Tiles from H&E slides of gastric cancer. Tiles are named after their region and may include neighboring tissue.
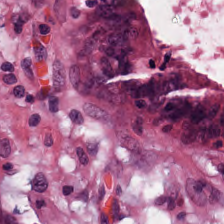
Tissue type: tumor epithelium.
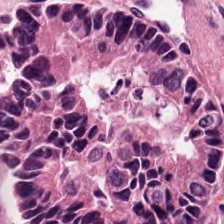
Tissue type: tumor epithelium.
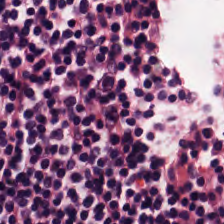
Tissue type: lymphocyte aggregate.
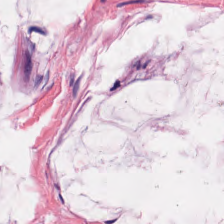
Tissue type: mucus.
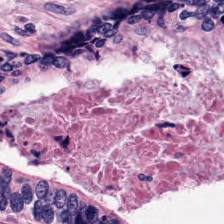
Tissue type: debris.
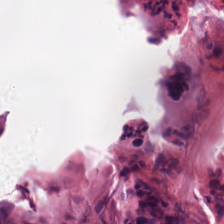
Tissue type: tumor epithelium.
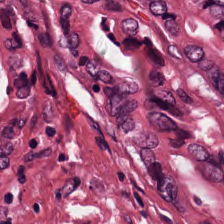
Tissue type: tumor epithelium.
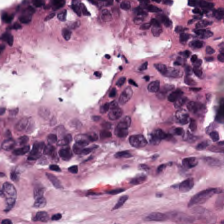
Tissue type: tumor epithelium.